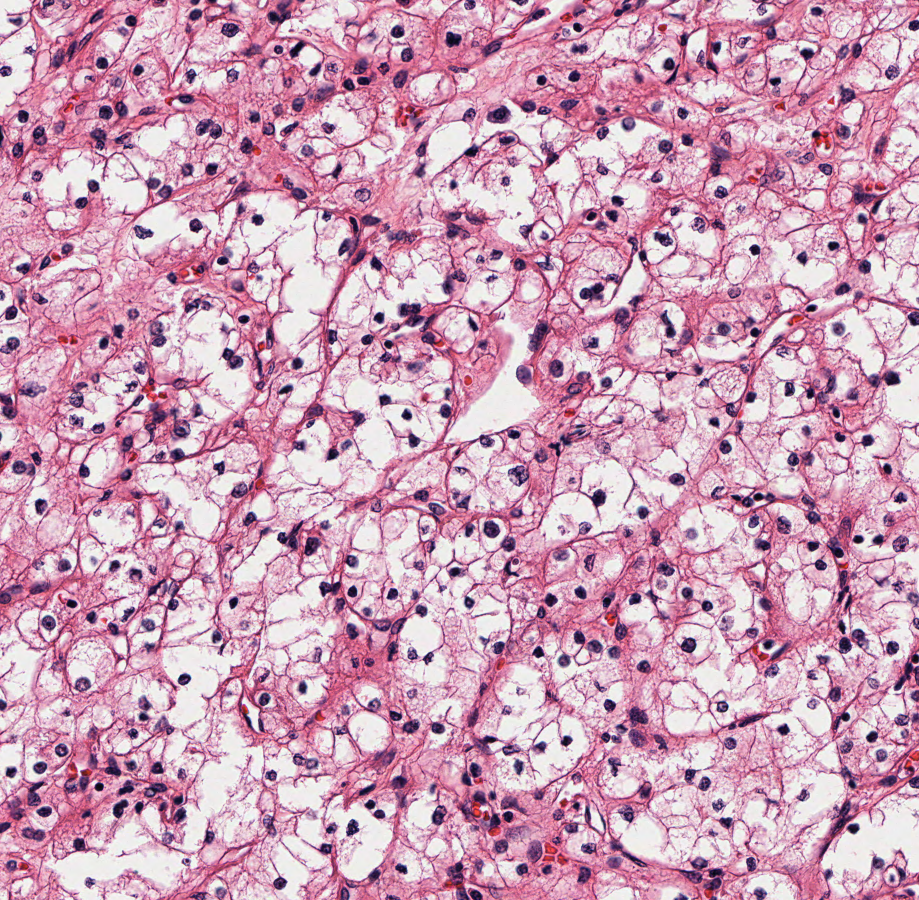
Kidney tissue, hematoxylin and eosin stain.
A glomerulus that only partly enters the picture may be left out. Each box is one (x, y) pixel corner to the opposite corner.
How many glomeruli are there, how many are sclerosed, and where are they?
This field holds no glomerulus.